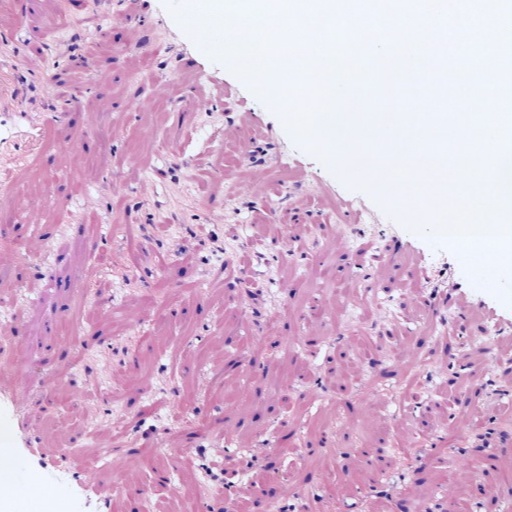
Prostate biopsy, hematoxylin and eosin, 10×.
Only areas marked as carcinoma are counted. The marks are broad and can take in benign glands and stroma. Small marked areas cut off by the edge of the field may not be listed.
Benign prostatic tissue; no carcinoma.